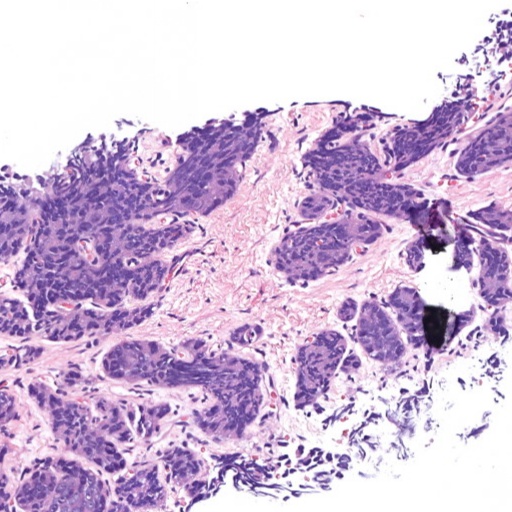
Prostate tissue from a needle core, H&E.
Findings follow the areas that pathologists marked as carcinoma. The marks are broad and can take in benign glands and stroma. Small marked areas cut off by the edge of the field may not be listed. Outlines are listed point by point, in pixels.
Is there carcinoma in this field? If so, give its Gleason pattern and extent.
Yes: adenocarcinoma, Gleason pattern 5.
Pattern 5 in about 50% of the tissue.
Pattern 5:
(263, 328) (245, 325) (228, 333) (226, 342) (210, 346) (198, 338) (181, 340) (181, 350) (192, 358) (186, 365) (158, 341) (144, 337) (113, 343) (97, 359) (100, 373) (118, 385) (199, 387) (211, 396) (210, 404) (202, 409) (140, 397) (77, 401) (72, 394) (85, 373) (76, 362) (63, 365) (66, 384) (58, 396) (35, 380) (23, 381) (22, 396) (60, 441) (49, 454) (26, 458) (23, 481) (13, 493) (4, 485) (4, 464) (22, 416) (15, 391) (1, 388) (0, 511) (163, 511) (170, 489) (179, 490) (188, 500) (196, 499) (204, 486) (201, 480) (206, 463) (184, 444) (184, 437) (193, 432) (218, 446) (234, 445) (251, 432) (258, 418) (249, 430) (260, 362) (266, 363) (259, 360)
(270, 113) (195, 145) (157, 187) (142, 177) (136, 157) (127, 150) (77, 164) (52, 189) (26, 180) (4, 182) (0, 272) (22, 254) (23, 261) (8, 280) (11, 292) (0, 293) (0, 341) (36, 337) (66, 345) (112, 340) (150, 324) (162, 304) (153, 294) (170, 269) (163, 262) (143, 262) (175, 255) (195, 234) (195, 220) (212, 223) (230, 209) (242, 189) (244, 170) (261, 149) (259, 132)
(471, 100) (458, 100) (441, 108) (422, 123) (389, 130) (387, 144) (395, 157) (392, 168) (380, 162) (371, 145) (354, 141) (334, 148) (329, 146) (371, 125) (378, 117) (377, 111) (355, 113) (333, 123) (301, 158) (302, 167) (313, 170) (316, 174) (314, 180) (318, 189) (300, 204) (298, 216) (308, 221) (323, 221) (301, 226) (280, 237) (266, 251) (265, 265) (278, 273) (287, 284) (293, 283) (299, 288) (308, 287) (322, 278) (332, 278) (343, 268) (352, 265) (355, 258) (350, 251) (356, 241) (371, 248) (385, 237) (387, 225) (381, 220) (375, 220) (374, 214) (406, 220) (426, 200) (425, 192) (414, 184) (387, 183) (383, 177) (392, 173) (393, 167) (398, 169) (403, 164) (421, 158) (445, 142) (470, 120) (475, 109)
(341, 333) (332, 329) (324, 330) (311, 343) (296, 347) (294, 411) (303, 410) (309, 405) (319, 415) (324, 412) (325, 408) (315, 402) (329, 390) (331, 374) (347, 348) (347, 341)
(344, 298) (338, 310) (338, 318) (341, 321) (347, 321) (357, 316) (356, 328) (359, 342) (368, 356) (380, 363) (394, 362) (405, 356) (406, 344) (393, 320) (378, 301) (366, 297) (359, 305) (352, 298)
(511, 109) (494, 119) (467, 145) (453, 164) (454, 175) (472, 178) (501, 168) (511, 168)
(493, 203) (476, 210) (470, 218) (487, 228) (478, 239) (477, 290) (492, 311) (482, 335) (498, 345) (508, 333) (504, 307) (511, 302) (511, 207)